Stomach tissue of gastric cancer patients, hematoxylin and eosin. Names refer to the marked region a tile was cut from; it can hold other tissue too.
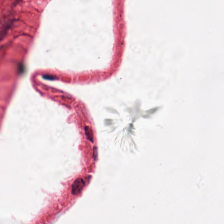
Adipose tissue.
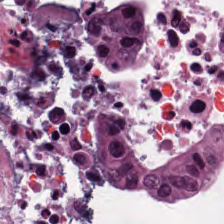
Debris.
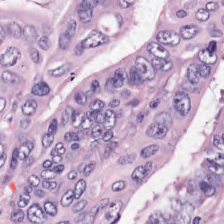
Tumor epithelium.
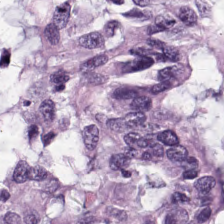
Tumor epithelium.